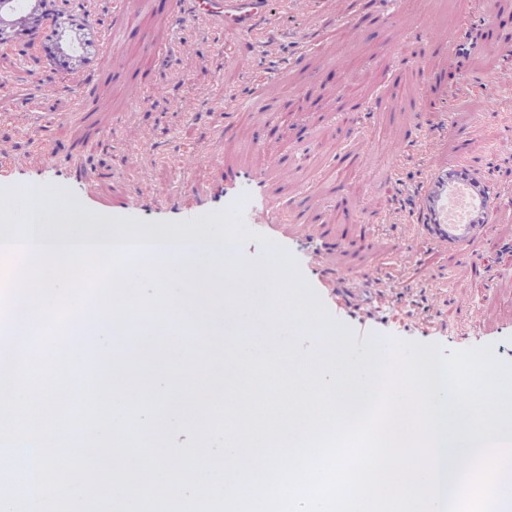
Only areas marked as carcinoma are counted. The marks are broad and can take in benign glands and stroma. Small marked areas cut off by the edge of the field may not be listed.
Prostate tissue from a needle core, H&E.
Diagnosis: prostatic adenocarcinoma
Gleason pattern 3: under 5% of the tissue